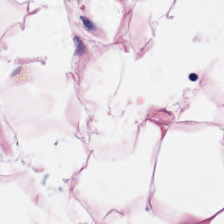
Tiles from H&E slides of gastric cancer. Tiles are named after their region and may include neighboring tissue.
Tissue class: adipose tissue.
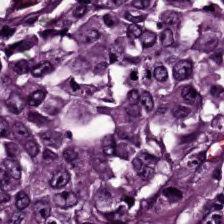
Tissue class: tumor epithelium.